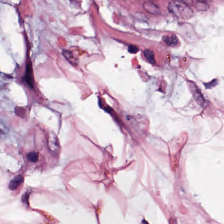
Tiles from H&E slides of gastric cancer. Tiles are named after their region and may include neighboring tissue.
Tissue class: mucin.
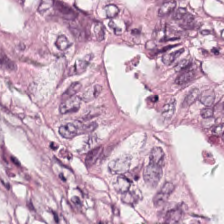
Tissue class: tumor epithelium.
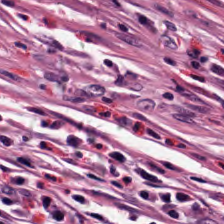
Tissue class: stroma.
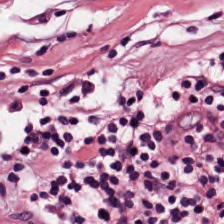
Tissue class: lymphocyte aggregate.